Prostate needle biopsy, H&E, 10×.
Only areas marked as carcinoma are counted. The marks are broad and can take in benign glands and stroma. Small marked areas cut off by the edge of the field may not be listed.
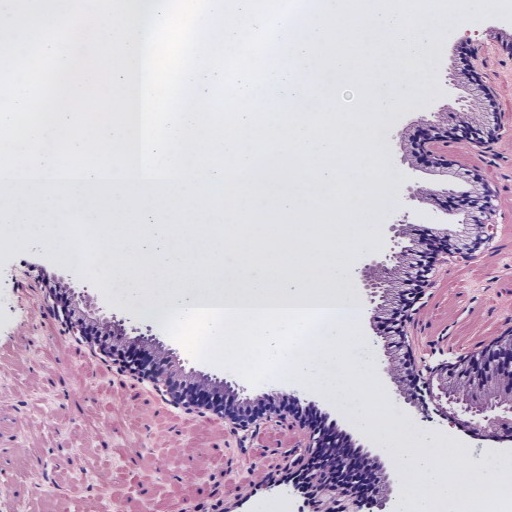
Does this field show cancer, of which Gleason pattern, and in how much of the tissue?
No carcinoma. Benign prostate.